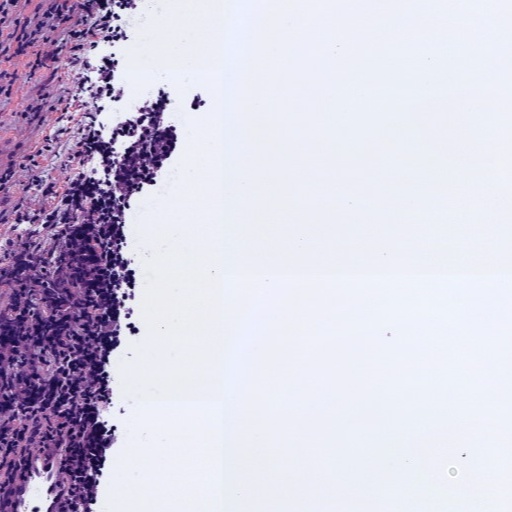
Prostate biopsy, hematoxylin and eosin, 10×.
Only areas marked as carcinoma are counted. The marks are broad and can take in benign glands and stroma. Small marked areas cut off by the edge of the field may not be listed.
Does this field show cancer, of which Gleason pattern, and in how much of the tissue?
Yes: adenocarcinoma of the prostate, Gleason pattern 5.
Pattern 5 in about 15% of the tissue.